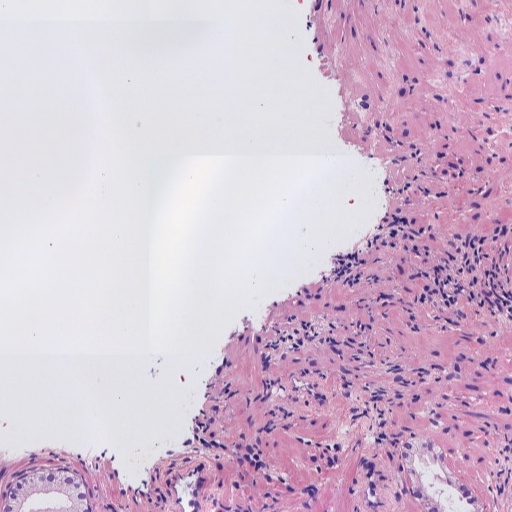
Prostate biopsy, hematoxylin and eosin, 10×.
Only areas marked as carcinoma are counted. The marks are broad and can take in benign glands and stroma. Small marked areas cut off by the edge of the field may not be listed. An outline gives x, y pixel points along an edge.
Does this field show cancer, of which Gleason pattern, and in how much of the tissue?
Benign prostatic tissue; no carcinoma.